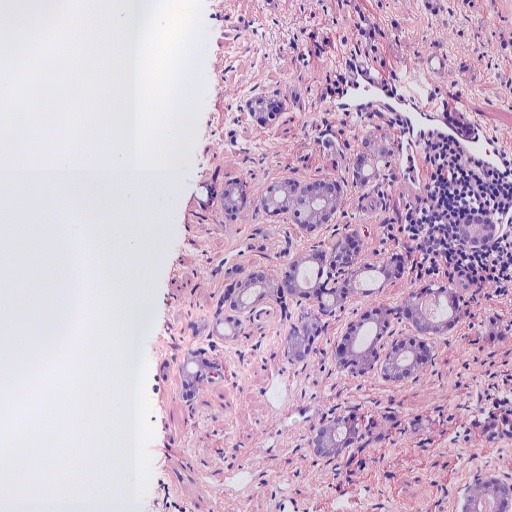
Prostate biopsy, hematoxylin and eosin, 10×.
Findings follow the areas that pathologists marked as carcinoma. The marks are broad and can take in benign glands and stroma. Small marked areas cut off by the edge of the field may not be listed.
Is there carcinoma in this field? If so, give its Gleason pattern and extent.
Yes: prostatic adenocarcinoma, Gleason patterns 3 and 5.
Pattern 3 in about 30% and pattern 5 in about 10% of the tissue.